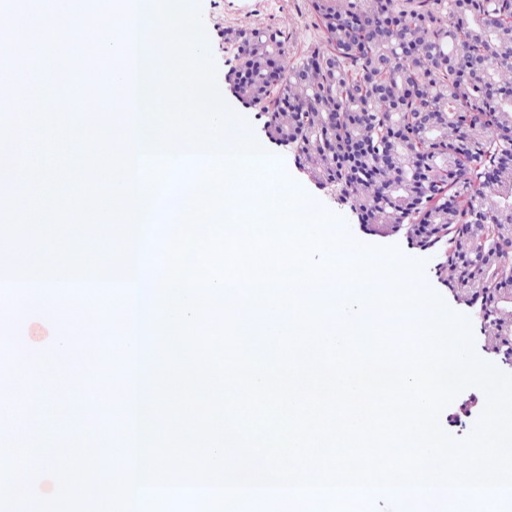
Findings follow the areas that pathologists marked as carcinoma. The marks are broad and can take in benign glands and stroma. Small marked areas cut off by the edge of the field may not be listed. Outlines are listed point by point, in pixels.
Prostate needle biopsy, H&E, 10×.
Adenocarcinoma of the prostate, Gleason pattern 4 in nearly all of the tissue.
Cribriform pattern: absent.
Pattern 4:
(208, 19) (224, 88) (364, 236) (440, 250) (434, 280) (511, 370) (511, 0) (245, 0)